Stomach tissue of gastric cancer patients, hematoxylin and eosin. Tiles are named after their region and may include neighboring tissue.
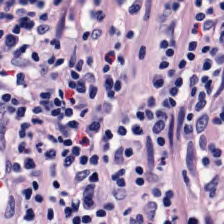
Lymphocyte aggregate.